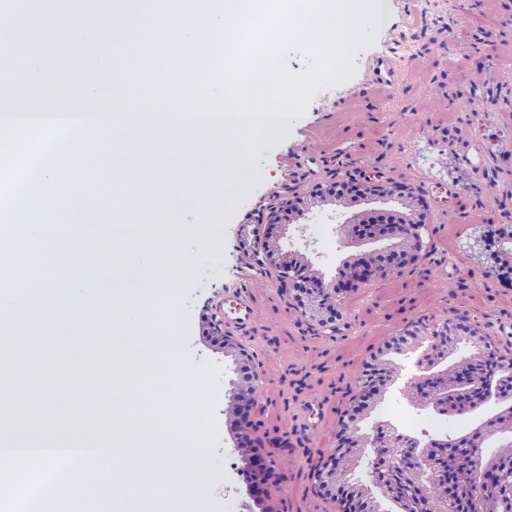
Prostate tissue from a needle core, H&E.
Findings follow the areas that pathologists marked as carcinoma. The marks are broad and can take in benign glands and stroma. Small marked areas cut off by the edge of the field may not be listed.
Benign prostatic tissue; no carcinoma.